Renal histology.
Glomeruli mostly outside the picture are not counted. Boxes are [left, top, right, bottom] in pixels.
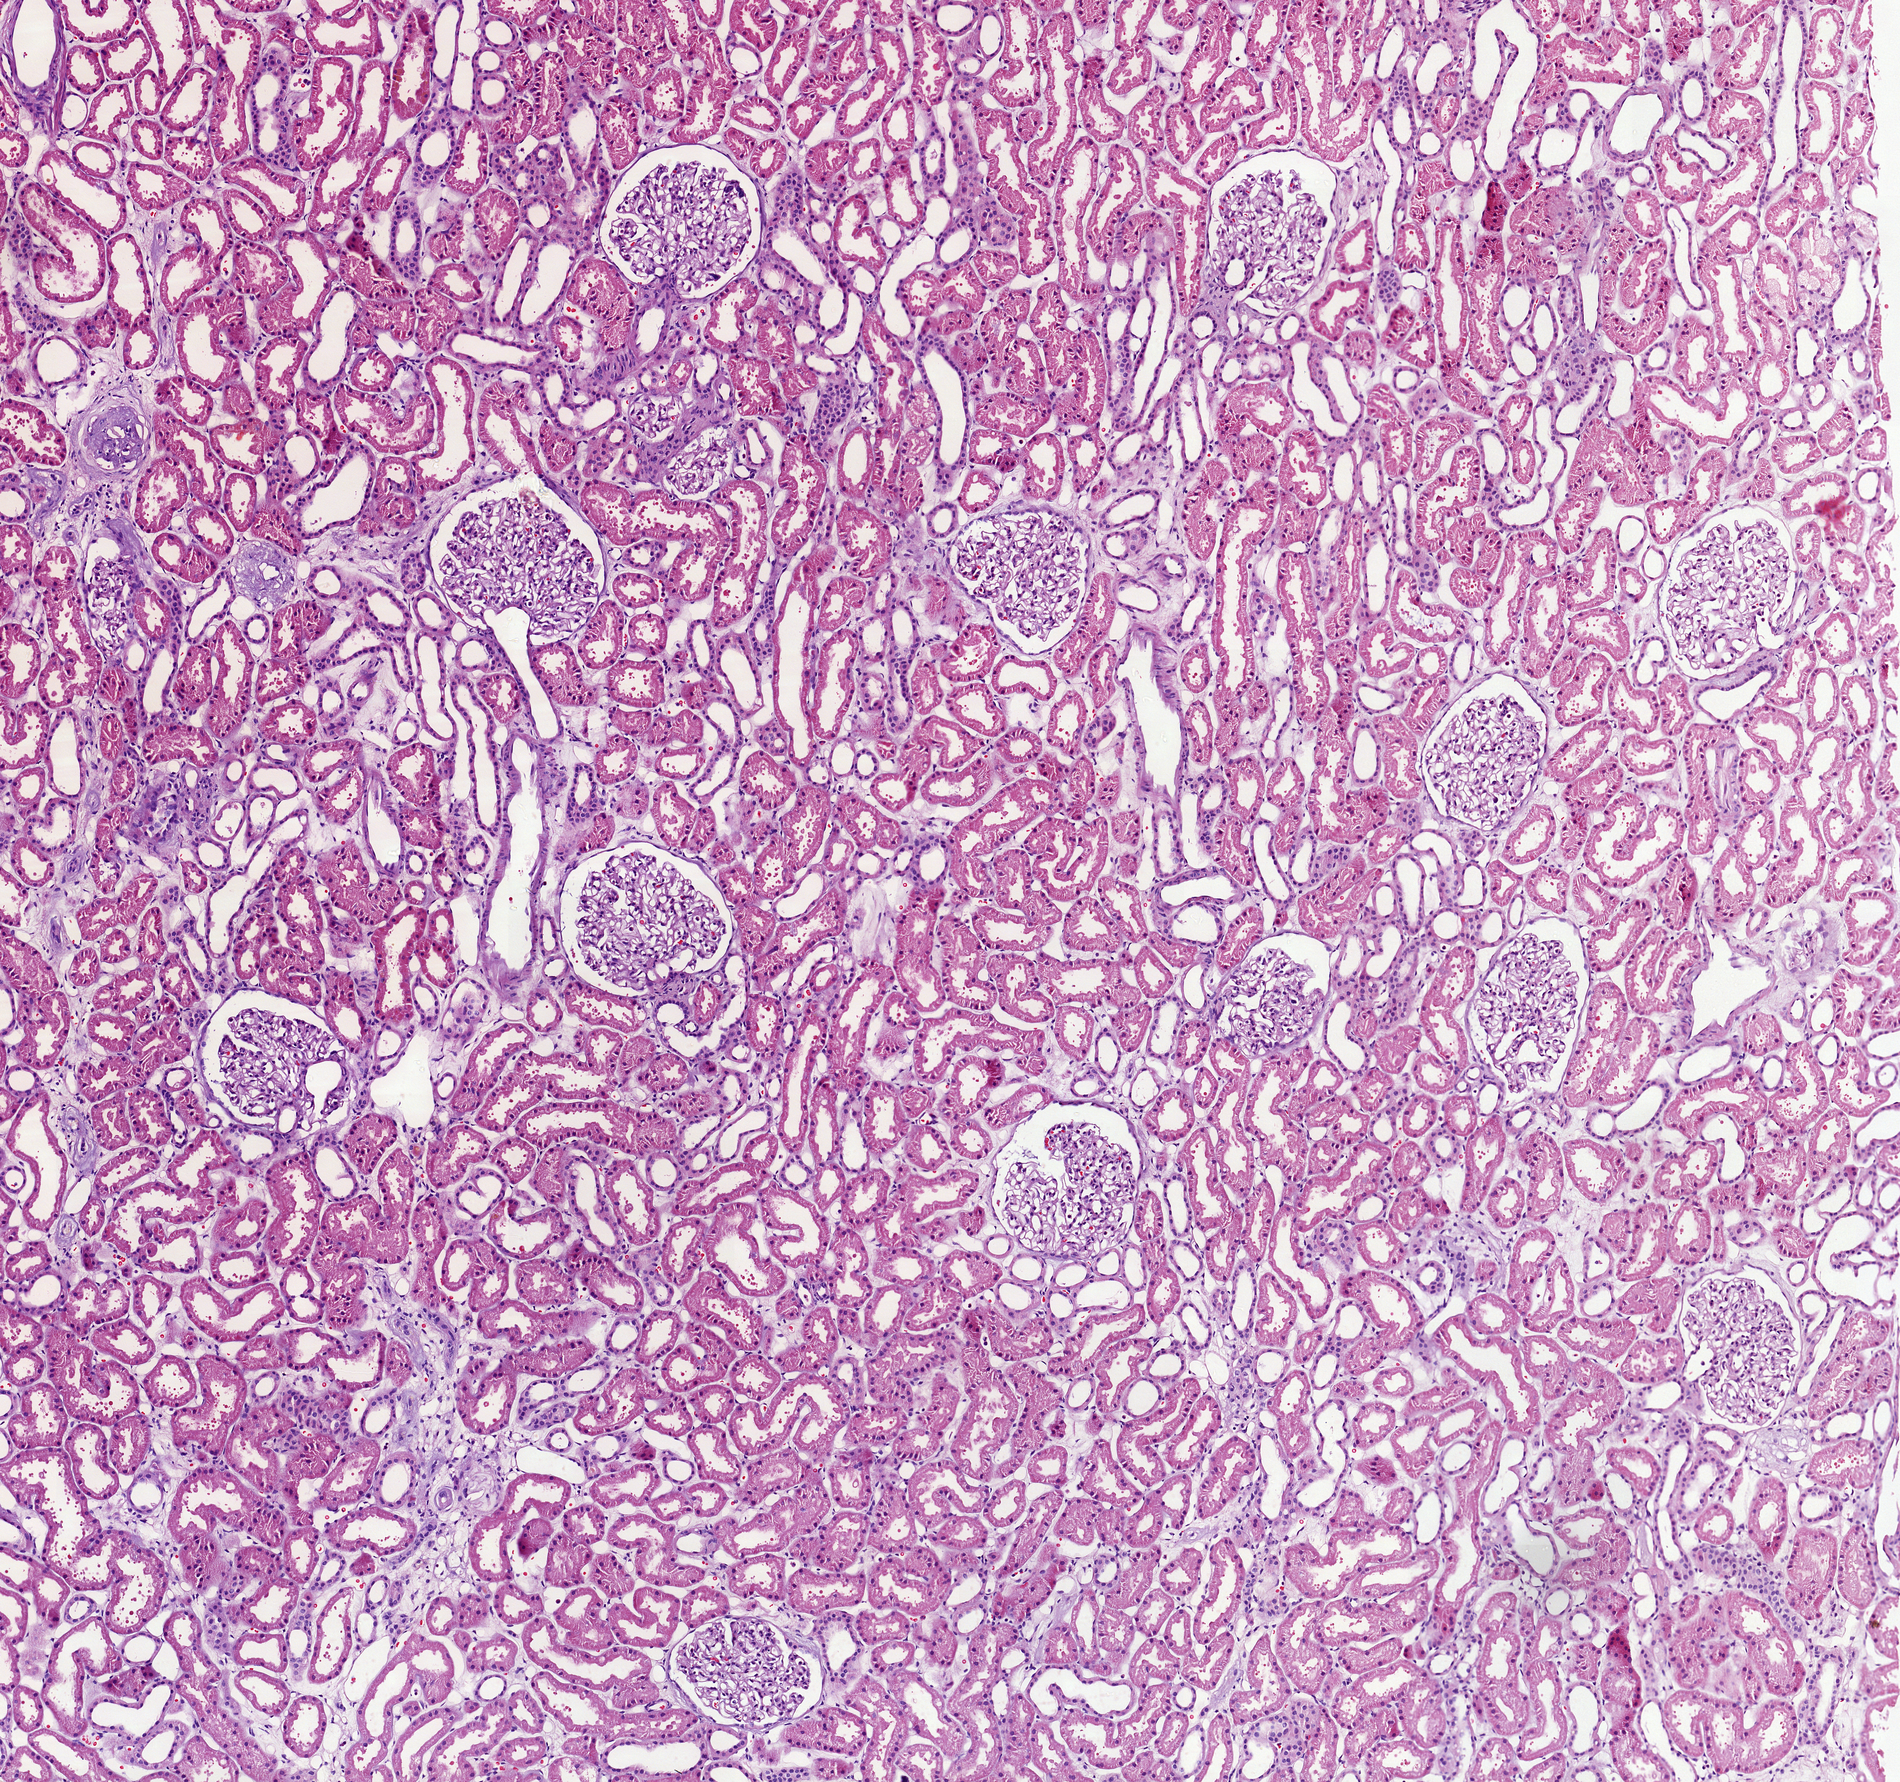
15 glomeruli, none sclerosed.
Normal:
- [82, 396, 159, 478]
- [189, 985, 367, 1157]
- [429, 463, 612, 647]
- [552, 834, 740, 1002]
- [591, 140, 768, 301]
- [658, 423, 738, 504]
- [662, 1611, 832, 1733]
- [946, 502, 1098, 654]
- [988, 1091, 1155, 1272]
- [1197, 142, 1345, 317]
- [1217, 932, 1335, 1061]
- [1421, 669, 1551, 837]
- [1462, 913, 1594, 1109]
- [1656, 500, 1810, 684]
- [1678, 1259, 1803, 1438]